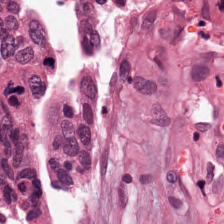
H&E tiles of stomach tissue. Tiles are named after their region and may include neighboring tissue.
Region of tumor epithelium.